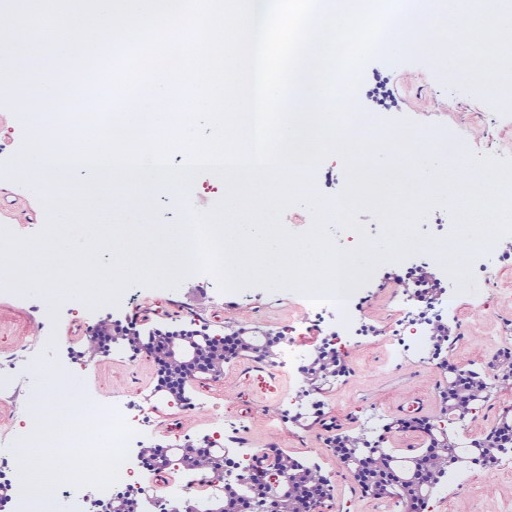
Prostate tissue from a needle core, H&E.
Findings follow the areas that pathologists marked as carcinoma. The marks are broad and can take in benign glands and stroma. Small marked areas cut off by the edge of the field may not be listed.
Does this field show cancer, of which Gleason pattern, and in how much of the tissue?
Yes: adenocarcinoma of the prostate, Gleason pattern 4.
Pattern 4 in about 80% of the tissue.
Cribriform glands are present.